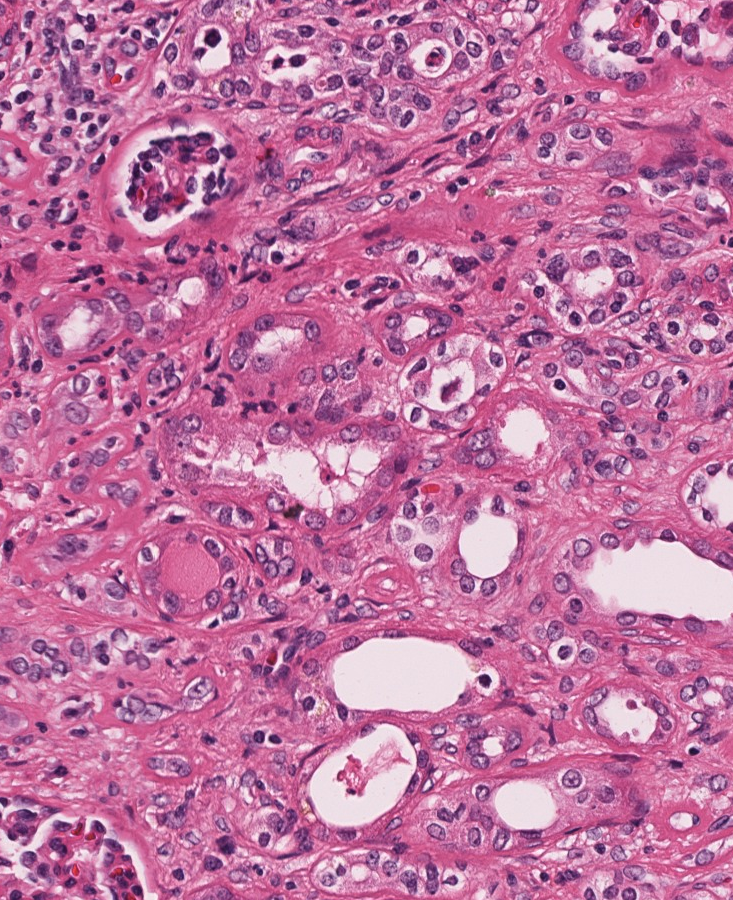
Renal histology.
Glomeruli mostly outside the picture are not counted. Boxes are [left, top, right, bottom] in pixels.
One normal glomerulus.
Normal:
- [0, 784, 155, 899] (cut by the edge)